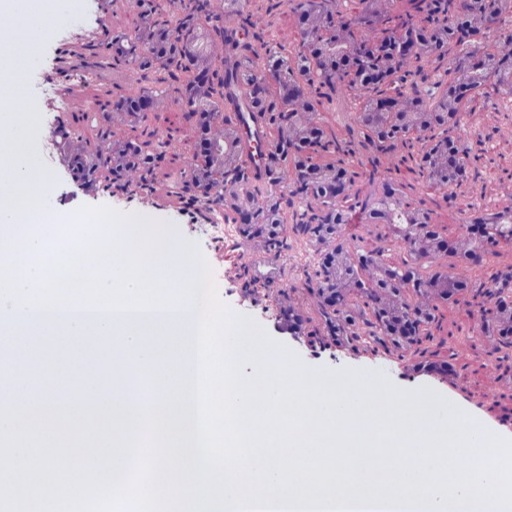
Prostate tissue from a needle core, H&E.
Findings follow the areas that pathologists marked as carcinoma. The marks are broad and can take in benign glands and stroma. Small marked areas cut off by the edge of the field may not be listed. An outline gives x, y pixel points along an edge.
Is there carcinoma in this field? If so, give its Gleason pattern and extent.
Yes: adenocarcinoma of the prostate, Gleason pattern 5.
Pattern 5 in about 90% of the tissue.
Pattern 5:
61,38 50,98 77,185 229,220 247,301 294,341 460,374 421,348 478,273 471,305 511,351 511,266 487,269 511,245 511,182 502,215 464,222 453,249 438,225 470,180 467,109 511,101 511,37 495,46 511,0 96,0